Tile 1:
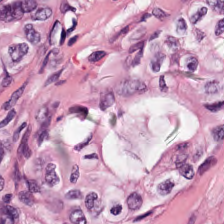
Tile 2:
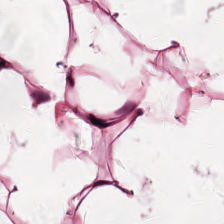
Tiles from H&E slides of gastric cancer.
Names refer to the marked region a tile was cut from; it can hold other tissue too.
Tile 1: tumor epithelium.
Tile 2: adipose tissue.